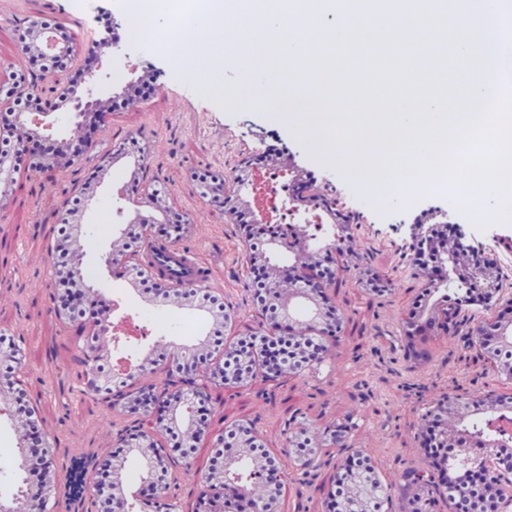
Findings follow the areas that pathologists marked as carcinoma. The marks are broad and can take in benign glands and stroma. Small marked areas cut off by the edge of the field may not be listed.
Prostate biopsy, hematoxylin and eosin, 10×.
Adenocarcinoma of the prostate, Gleason pattern 3 in about 65% of the tissue.